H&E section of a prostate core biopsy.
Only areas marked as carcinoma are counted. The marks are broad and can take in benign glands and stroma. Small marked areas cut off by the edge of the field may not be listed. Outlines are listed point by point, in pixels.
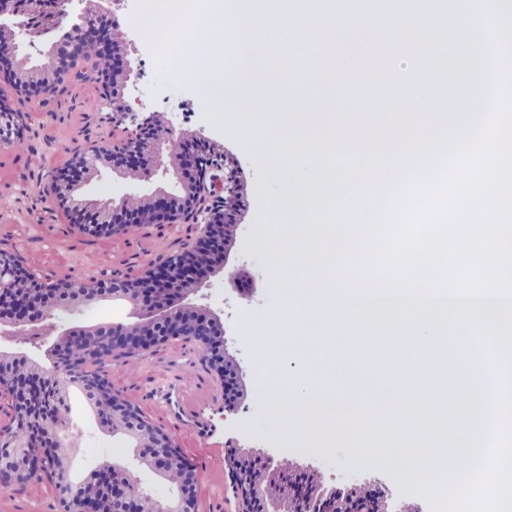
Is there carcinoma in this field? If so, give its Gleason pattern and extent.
Benign prostatic tissue; no carcinoma.